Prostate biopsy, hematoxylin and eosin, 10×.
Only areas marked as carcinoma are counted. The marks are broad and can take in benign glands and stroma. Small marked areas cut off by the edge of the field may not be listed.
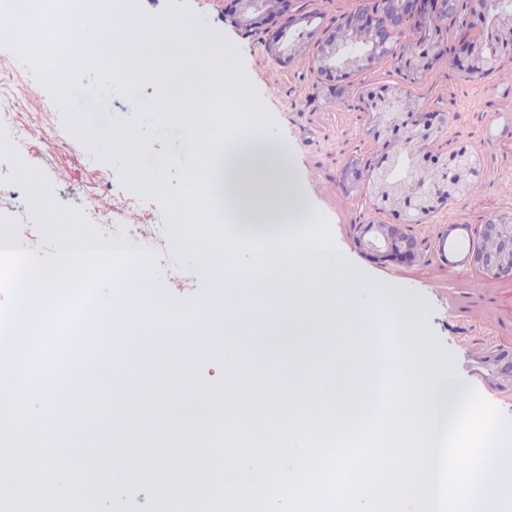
Adenocarcinoma, Gleason pattern 3 in about 75% of the tissue.